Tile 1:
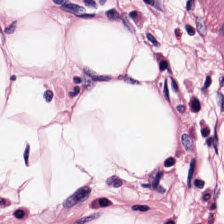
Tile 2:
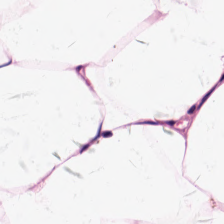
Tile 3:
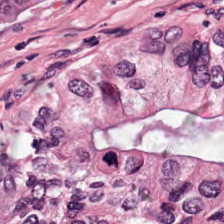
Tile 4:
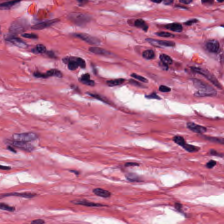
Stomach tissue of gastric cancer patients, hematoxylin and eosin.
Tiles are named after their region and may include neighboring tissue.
Tile 1: adipose tissue.
Tile 2: adipose tissue.
Tile 3: tumor epithelium.
Tile 4: stroma.